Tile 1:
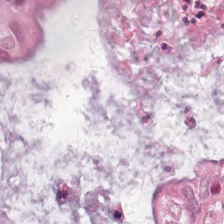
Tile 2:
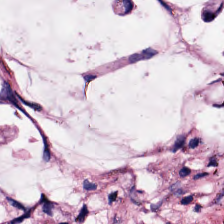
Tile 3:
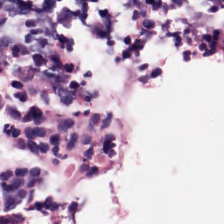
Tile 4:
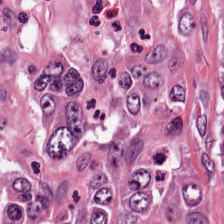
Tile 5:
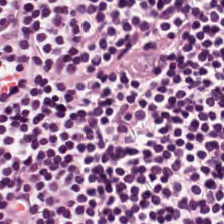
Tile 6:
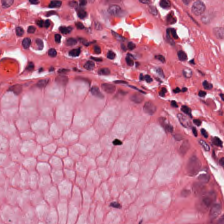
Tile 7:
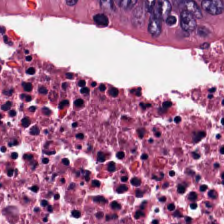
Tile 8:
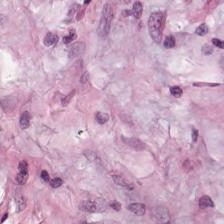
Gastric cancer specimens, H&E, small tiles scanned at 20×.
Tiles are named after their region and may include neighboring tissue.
Tile 1: mucin.
Tile 2: mucin.
Tile 3: lymphocyte aggregate.
Tile 4: tumor epithelium.
Tile 5: lymphocyte aggregate.
Tile 6: normal gastric mucosa.
Tile 7: debris.
Tile 8: stroma.